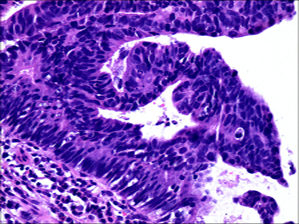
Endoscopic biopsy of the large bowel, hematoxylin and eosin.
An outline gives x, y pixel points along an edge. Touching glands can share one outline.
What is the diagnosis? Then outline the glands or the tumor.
Adenocarcinoma.
Tumor epithelium:
(0, 21) (0, 41) (18, 40) (0, 50) (0, 120) (169, 223) (194, 222) (192, 183) (217, 154) (298, 186) (262, 96) (213, 48) (138, 42) (118, 55) (122, 91) (101, 70) (148, 36) (256, 34) (291, 19) (293, 0) (36, 0)
(233, 199) (235, 202) (255, 208) (260, 214) (264, 223) (272, 223) (272, 217) (276, 210) (275, 201) (269, 196) (263, 195) (257, 191) (250, 190) (242, 196)